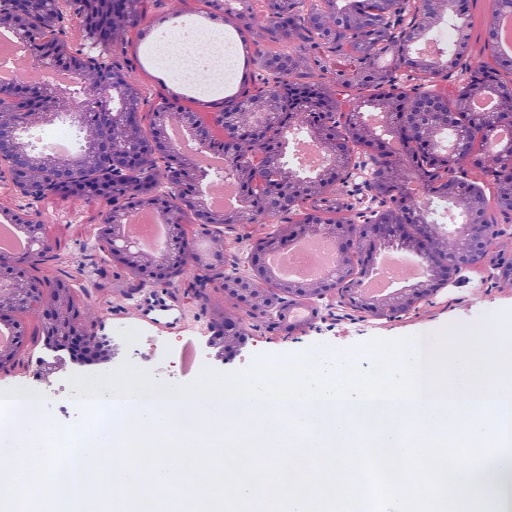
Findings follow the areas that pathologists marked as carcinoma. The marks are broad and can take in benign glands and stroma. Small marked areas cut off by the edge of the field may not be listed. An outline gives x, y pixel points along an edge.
Prostate needle biopsy, H&E, 10×.
Diagnosis: adenocarcinoma
Gleason pattern 3: nearly all of the tissue
Pattern 3:
0,0 0,367 93,363 114,321 341,335 511,284 511,0